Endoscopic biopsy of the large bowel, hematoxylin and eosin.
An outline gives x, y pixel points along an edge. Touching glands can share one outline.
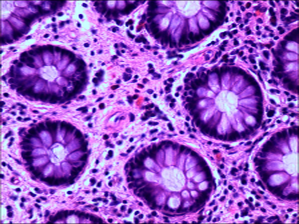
Findings: benign colorectal glands without dysplasia.
Glands:
(0, 45) (17, 40) (37, 17) (52, 14) (65, 0) (0, 0)
(21, 53) (10, 67) (8, 81) (22, 95) (59, 104) (75, 97) (88, 83) (86, 64) (67, 49) (46, 44)
(43, 121) (31, 128) (20, 143) (25, 166) (47, 185) (67, 185) (85, 163) (86, 142) (82, 133) (70, 123)
(47, 223) (105, 223) (101, 218) (94, 214) (87, 214) (84, 212) (73, 210) (60, 210) (51, 216)
(92, 4) (109, 21) (132, 11) (138, 0) (92, 0)
(136, 151) (125, 165) (127, 181) (152, 209) (192, 213) (215, 188) (208, 165) (187, 146) (164, 140)
(148, 0) (147, 30) (170, 47) (201, 39) (224, 19) (224, 0)
(188, 73) (184, 81) (188, 93) (185, 106) (201, 131) (221, 140) (248, 138) (262, 117) (260, 90) (254, 78) (235, 66)
(295, 125) (274, 133) (254, 157) (256, 170) (268, 189) (286, 200) (298, 199) (298, 126)
(298, 27) (271, 49) (274, 67) (271, 74) (281, 79) (295, 93) (298, 93)